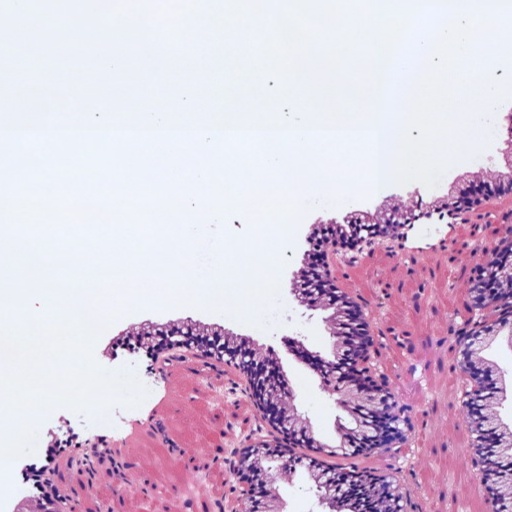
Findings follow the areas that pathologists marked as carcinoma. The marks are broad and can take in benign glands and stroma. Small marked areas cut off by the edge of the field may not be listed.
Prostate needle biopsy, H&E, 10×.
Benign prostatic tissue; no carcinoma.